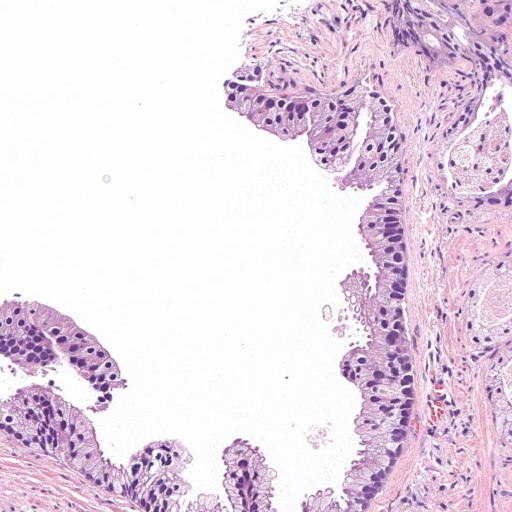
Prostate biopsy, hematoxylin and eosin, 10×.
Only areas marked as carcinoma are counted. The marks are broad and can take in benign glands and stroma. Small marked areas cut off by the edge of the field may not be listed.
Diagnosis: adenocarcinoma of the prostate
Gleason pattern 3: about 10% of the tissue